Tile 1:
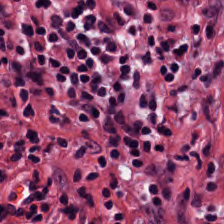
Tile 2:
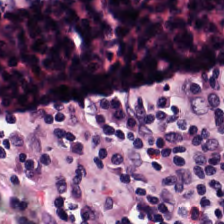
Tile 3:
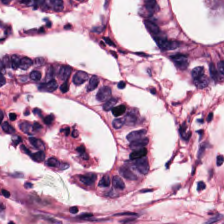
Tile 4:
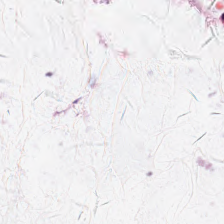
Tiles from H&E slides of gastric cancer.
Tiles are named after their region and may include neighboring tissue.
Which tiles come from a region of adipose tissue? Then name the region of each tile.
None of them.
Tile 1: lymphocyte aggregate.
Tile 2: lymphocyte aggregate.
Tile 3: tumor epithelium.
Tile 4: mucin.